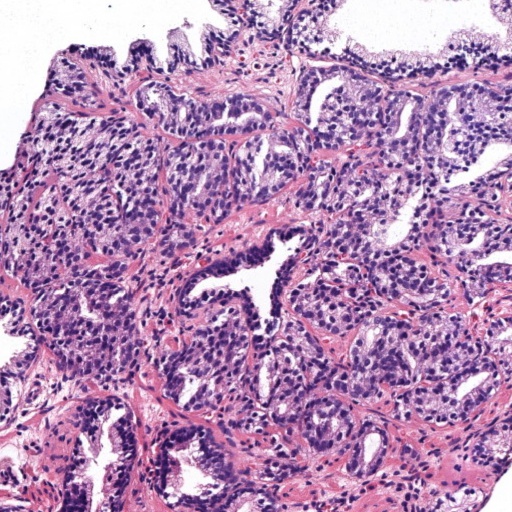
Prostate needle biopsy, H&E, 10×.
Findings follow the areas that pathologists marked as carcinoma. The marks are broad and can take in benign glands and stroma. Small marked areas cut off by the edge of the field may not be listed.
Adenocarcinoma, Gleason pattern 4 in about 65% of the tissue.